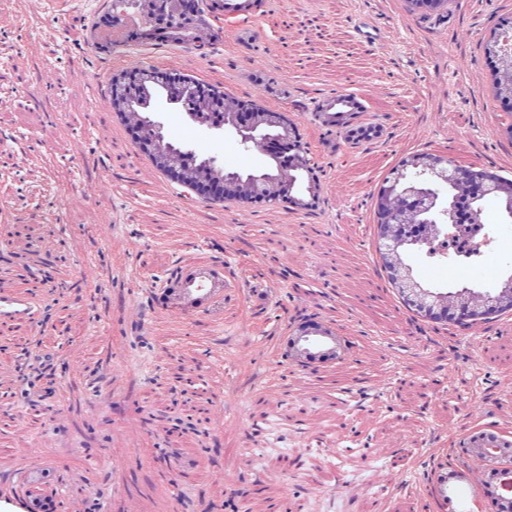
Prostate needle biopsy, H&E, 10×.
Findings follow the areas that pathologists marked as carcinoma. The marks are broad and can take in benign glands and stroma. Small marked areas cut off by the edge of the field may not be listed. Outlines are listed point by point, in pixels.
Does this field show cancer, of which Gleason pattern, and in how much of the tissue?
Yes: prostatic adenocarcinoma, Gleason pattern 3.
Pattern 3 in under 5% of the tissue.
Pattern 3:
501,0 499,9 491,15 484,30 481,75 488,95 511,135 511,0